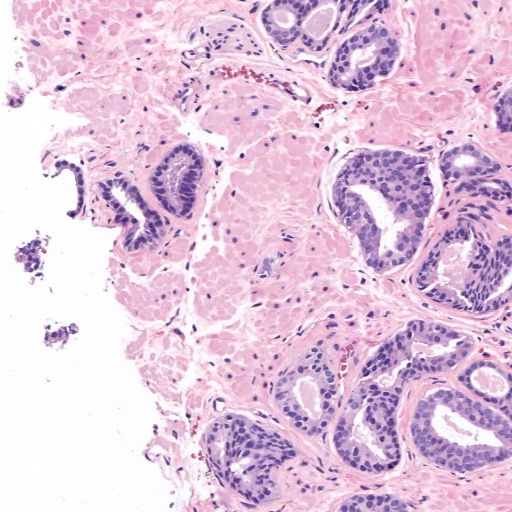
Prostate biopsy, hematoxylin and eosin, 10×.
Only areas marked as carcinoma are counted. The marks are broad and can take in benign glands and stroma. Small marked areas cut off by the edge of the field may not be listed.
Adenocarcinoma of the prostate, Gleason pattern 3 in about 30% and pattern 4 in under 5% of the tissue.